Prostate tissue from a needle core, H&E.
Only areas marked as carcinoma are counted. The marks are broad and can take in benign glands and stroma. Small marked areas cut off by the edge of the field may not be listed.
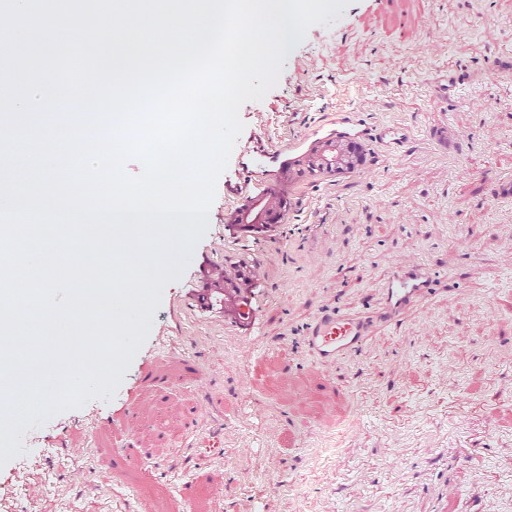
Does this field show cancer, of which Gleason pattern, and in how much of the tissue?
Yes: adenocarcinoma of the prostate, Gleason pattern 4.
Pattern 4 in under 5% of the tissue.
Cribriform pattern: absent.